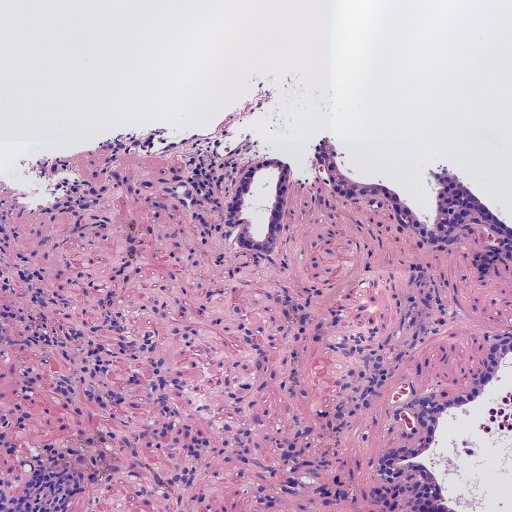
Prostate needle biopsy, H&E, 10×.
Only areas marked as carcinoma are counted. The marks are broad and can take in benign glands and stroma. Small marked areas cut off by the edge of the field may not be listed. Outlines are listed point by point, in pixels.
No carcinoma. Benign prostate.